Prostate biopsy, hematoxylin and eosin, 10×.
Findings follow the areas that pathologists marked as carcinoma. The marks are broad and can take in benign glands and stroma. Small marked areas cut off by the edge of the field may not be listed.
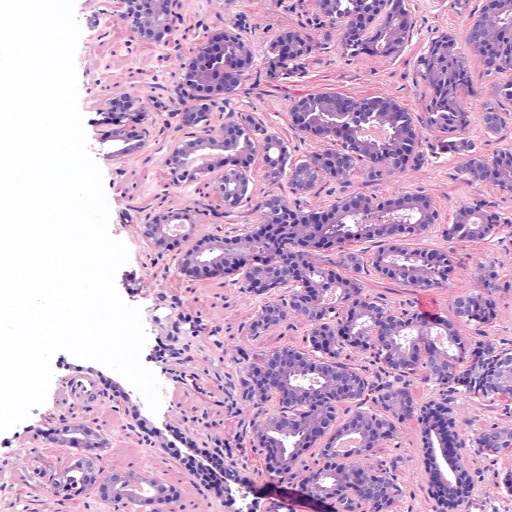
Adenocarcinoma, Gleason pattern 4 in about 30% and pattern 3 in about 15% of the tissue.
No cribriform glands.